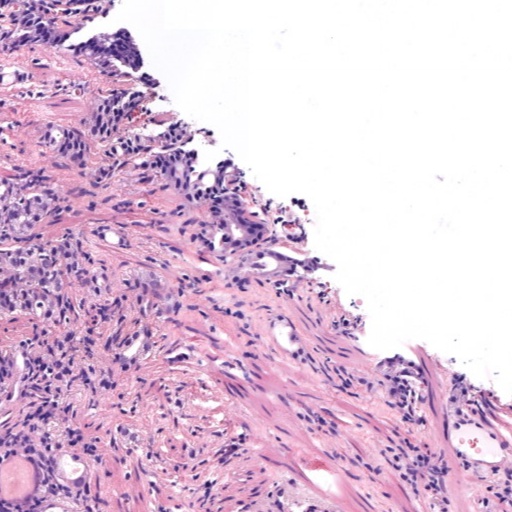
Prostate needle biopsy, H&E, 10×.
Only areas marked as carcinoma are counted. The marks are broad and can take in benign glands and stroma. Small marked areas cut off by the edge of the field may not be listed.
Diagnosis: adenocarcinoma of the prostate
Gleason pattern 4: about 5% of the tissue